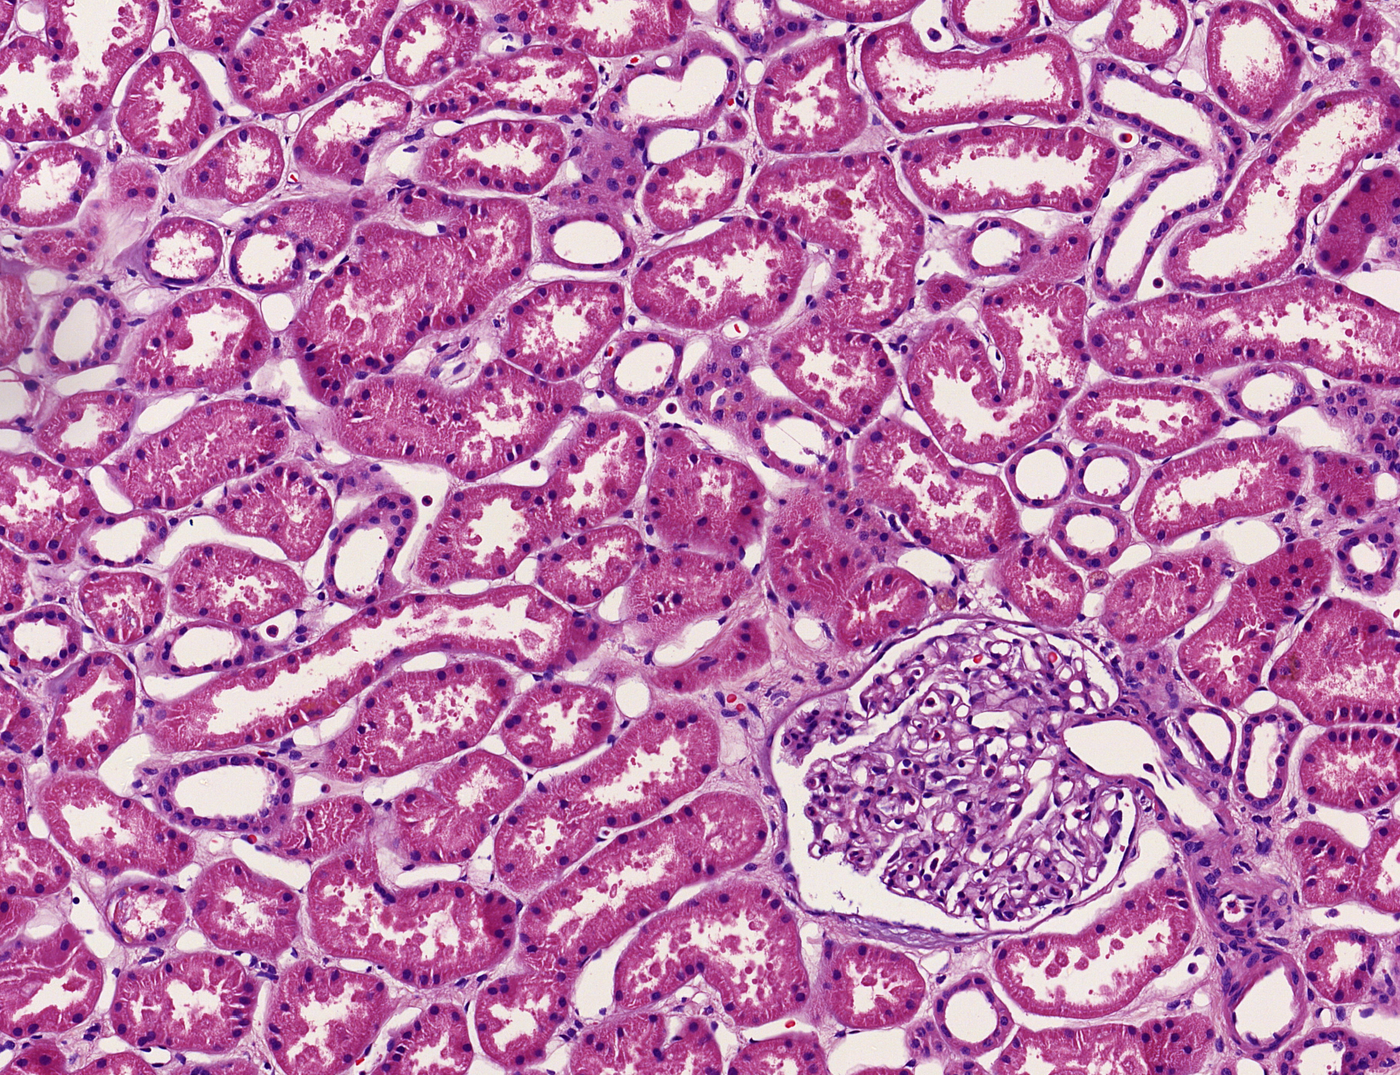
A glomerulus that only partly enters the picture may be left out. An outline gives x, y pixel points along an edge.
Renal histology.
One normal glomerulus.
Normal:
- 741,751 762,868 858,950 968,972 1084,942 1154,845 1150,726 1043,607 924,604 821,662